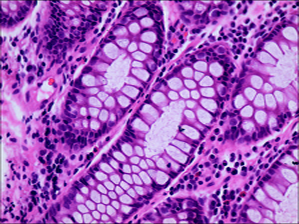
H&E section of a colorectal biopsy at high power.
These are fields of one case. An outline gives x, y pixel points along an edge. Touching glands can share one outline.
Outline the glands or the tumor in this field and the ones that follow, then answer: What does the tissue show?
Glands in the picture above:
0,26 9,27 26,16 32,10 33,0 0,0
228,58 192,58 161,80 116,145 54,200 42,223 119,223 167,186 219,112 234,68
50,43 61,48 67,40 83,33 114,0 51,0 51,15 47,20
151,0 112,24 66,95 62,129 72,148 107,132 150,79 163,41 162,12
298,7 242,64 230,111 233,139 267,135 298,116
298,136 260,178 235,223 298,223
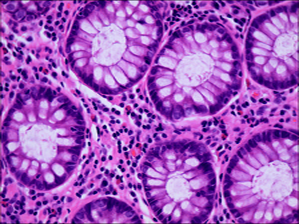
Glands in the picture above:
30,88 16,95 0,133 17,179 44,191 65,181 79,163 85,125 63,94
67,38 68,64 81,83 117,94 145,76 156,109 169,118 213,114 244,80 224,28 195,22 162,44 160,15 143,0 93,0
72,219 72,223 140,223 129,205 111,197 86,204
146,152 143,186 156,217 162,223 203,223 210,213 215,187 206,144 181,140
265,130 231,158 224,180 227,205 239,223 298,223 298,135
298,0 256,17 246,37 252,78 273,89 298,83
Bland colorectal crypts without dysplasia.